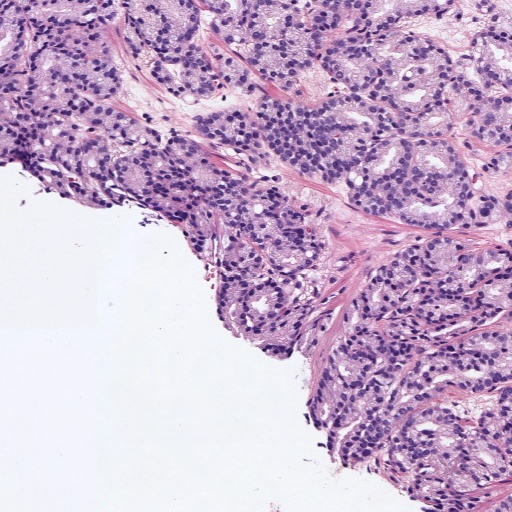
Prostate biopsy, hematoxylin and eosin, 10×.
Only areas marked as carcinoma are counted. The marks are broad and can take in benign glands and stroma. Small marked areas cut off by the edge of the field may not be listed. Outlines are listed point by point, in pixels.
Diagnosis: adenocarcinoma of the prostate
Gleason pattern 4: nearly all of the tissue
Cribriform pattern: absent.
Pattern 4:
0,0 0,170 176,230 220,327 305,362 337,476 511,511 511,4